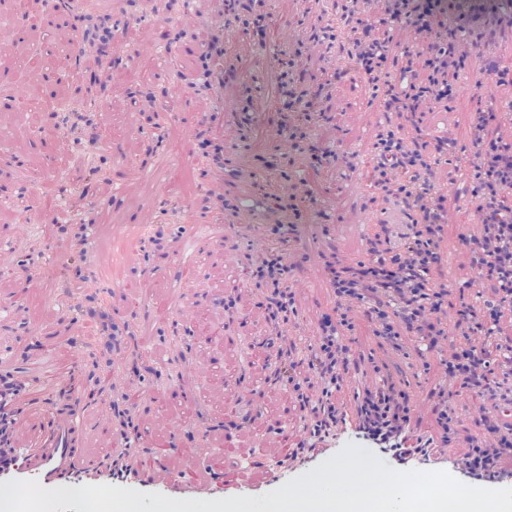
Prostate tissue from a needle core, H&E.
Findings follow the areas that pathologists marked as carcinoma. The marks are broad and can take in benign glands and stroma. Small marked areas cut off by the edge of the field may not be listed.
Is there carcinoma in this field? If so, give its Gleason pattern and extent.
No carcinoma. Benign prostate.